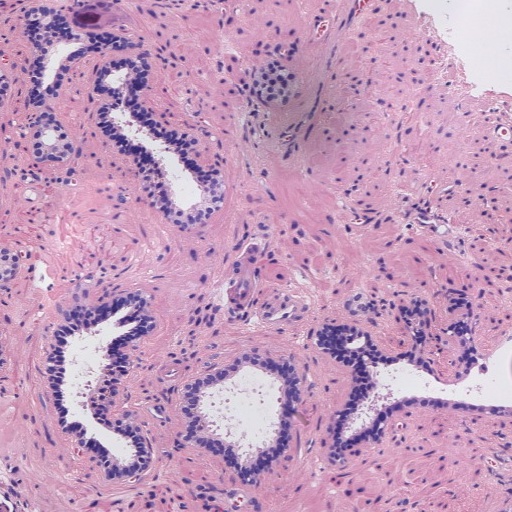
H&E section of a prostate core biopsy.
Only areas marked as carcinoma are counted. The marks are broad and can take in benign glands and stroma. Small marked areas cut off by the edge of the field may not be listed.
No carcinoma. Benign prostate.